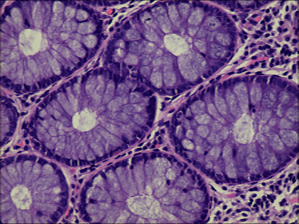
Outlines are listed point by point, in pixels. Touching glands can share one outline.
Endoscopic biopsy of the large bowel, hematoxylin and eosin.
Crypts:
0,0 4,87 17,93 46,87 80,67 99,46 99,12 75,0
4,96 0,96 0,145 11,136 17,121 13,101
0,161 0,223 56,223 67,198 62,172 53,163 34,155 21,154
235,25 200,0 165,0 140,11 108,41 101,68 72,78 37,106 29,123 34,148 75,166 141,140 155,115 153,93 173,95 210,76 233,51
208,196 202,178 185,163 148,152 97,172 82,187 78,206 89,223 202,223
298,88 269,76 216,83 173,114 170,141 216,182 269,176 298,153
211,0 225,4 231,9 240,10 259,7 270,0
Findings: bland colorectal crypts without dysplasia.